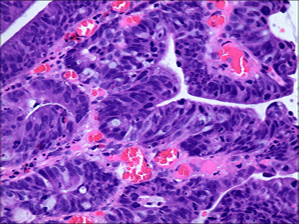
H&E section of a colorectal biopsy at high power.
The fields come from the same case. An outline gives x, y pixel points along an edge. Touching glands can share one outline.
Epithelium in the picture above:
0,31 2,32 34,0 0,0
110,0 50,0 0,46 0,84 6,85 43,58 55,39
87,95 62,79 37,80 0,95 0,165 22,164 38,152 67,142 87,118
119,180 103,167 78,157 66,160 62,166 43,167 23,179 0,185 0,223 29,223 38,214 56,216 95,210 109,199
64,58 65,65 82,80 93,81 108,92 99,111 99,128 107,137 133,140 145,147 175,142 190,155 242,149 278,160 266,168 265,176 298,171 298,121 282,103 270,104 263,120 250,108 214,106 188,99 158,104 180,89 171,69 159,62 171,38 177,64 192,95 231,102 262,102 289,94 290,75 298,57 294,45 275,37 266,24 270,14 285,10 287,0 247,0 235,9 226,26 229,34 251,50 259,62 273,68 284,80 283,85 266,74 243,83 207,74 208,56 199,33 203,28 199,21 203,15 200,0 170,0 144,16 136,26 120,27 124,16 155,1 146,0 101,25
298,180 253,179 251,166 217,178 155,178 126,187 123,205 112,208 109,217 114,223 191,223 225,191 206,223 298,223
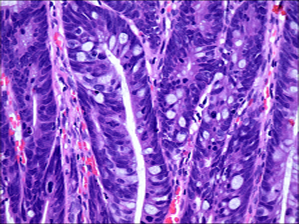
Epithelium in the picture above:
17,0 14,5 0,6 0,66 12,84 12,104 21,116 27,161 18,163 4,119 4,92 0,96 0,223 5,223 7,199 15,223 40,223 47,201 46,223 63,223 45,2
62,0 71,73 101,174 89,179 91,222 133,223 136,164 123,126 119,80 104,54 108,49 120,59 130,84 146,164 140,223 162,223 173,183 163,154 184,144 207,84 210,102 194,146 180,223 242,223 258,143 254,118 263,109 251,84 261,60 266,0 245,0 236,9 220,60 213,58 211,44 222,26 221,0 182,0 153,106 143,50 126,21 85,0
104,0 108,5 117,7 128,15 149,37 150,47 155,48 158,30 154,15 155,0
298,0 289,0 290,7 286,14 276,93 271,109 273,123 266,147 267,158 259,202 251,223 278,223 284,164 288,157 293,159 285,223 298,223 298,133 295,135 292,132 298,106
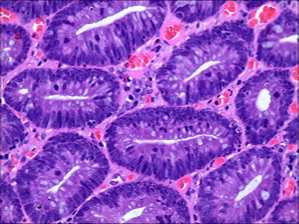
Epithelium in the picture above:
0,7 38,16 55,11 68,0 0,0
21,26 15,28 0,24 0,75 4,75 25,57 29,45
0,103 0,154 3,155 24,137 18,118
0,182 0,223 18,223 21,212 10,184
4,89 7,102 46,129 101,121 117,107 118,83 100,70 27,69
81,135 52,137 17,172 19,196 34,223 50,223 77,208 106,173 104,156
41,49 70,65 120,63 131,48 158,35 164,0 76,0 56,14
74,216 77,223 189,223 187,207 175,190 139,183 101,192
105,134 112,160 161,180 204,167 231,152 235,140 223,116 191,107 140,109 117,119
252,29 242,21 230,21 208,33 192,34 155,71 162,97 168,104 182,104 217,94 243,70
171,11 182,21 204,20 214,14 225,0 171,0
267,147 243,151 205,176 198,190 201,223 254,223 266,214 279,191 279,164
287,71 270,70 251,77 236,96 235,112 247,128 248,142 265,143 286,119 293,88
284,10 259,34 256,59 277,66 293,66 298,63 298,43 285,42 282,38 298,34 298,14
298,197 288,201 280,201 272,212 270,223 298,223
298,118 292,121 286,129 284,137 289,141 289,143 298,143
This is high-grade intraepithelial neoplasia.